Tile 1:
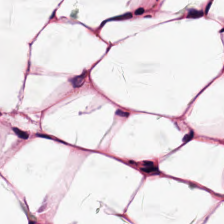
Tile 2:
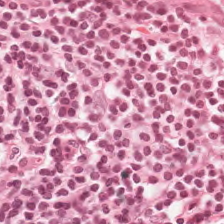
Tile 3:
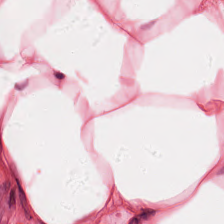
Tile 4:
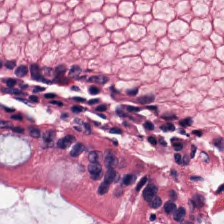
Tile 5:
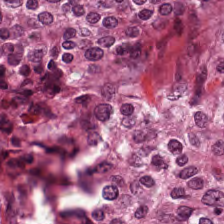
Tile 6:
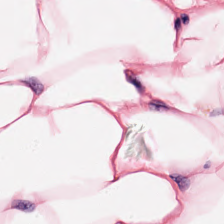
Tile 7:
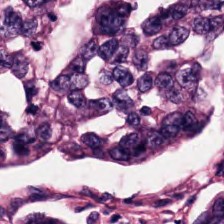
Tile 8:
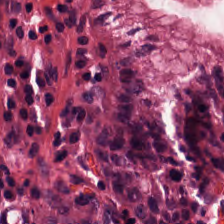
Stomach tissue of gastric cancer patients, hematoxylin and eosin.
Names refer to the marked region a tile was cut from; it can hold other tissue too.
Tile 1: adipose tissue.
Tile 2: lymphocyte aggregate.
Tile 3: adipose tissue.
Tile 4: normal mucosa.
Tile 5: tumor epithelium.
Tile 6: adipose tissue.
Tile 7: tumor epithelium.
Tile 8: tumor epithelium.